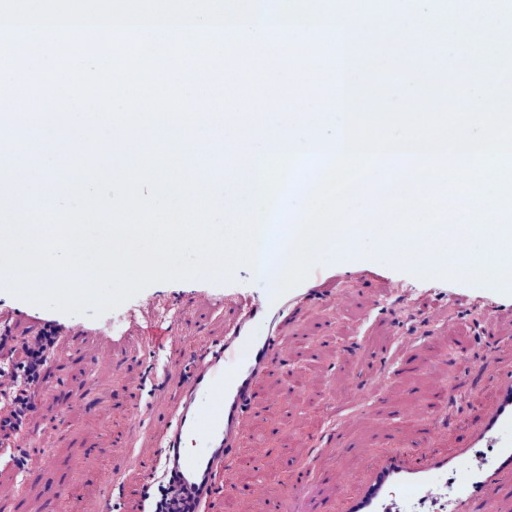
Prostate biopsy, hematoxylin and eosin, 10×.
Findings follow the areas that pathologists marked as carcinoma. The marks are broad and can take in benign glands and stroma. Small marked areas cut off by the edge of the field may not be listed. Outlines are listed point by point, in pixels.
Benign prostatic tissue; no carcinoma.